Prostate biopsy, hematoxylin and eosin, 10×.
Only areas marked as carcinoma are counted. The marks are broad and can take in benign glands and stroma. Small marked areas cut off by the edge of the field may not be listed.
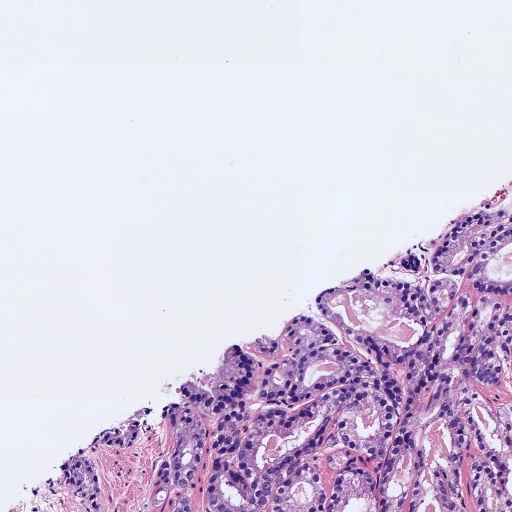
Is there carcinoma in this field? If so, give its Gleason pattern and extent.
Yes: adenocarcinoma, Gleason pattern 3.
Pattern 3 in nearly all of the tissue.